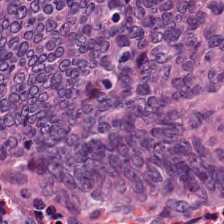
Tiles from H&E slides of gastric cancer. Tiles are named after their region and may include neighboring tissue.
Region of tumor epithelium.